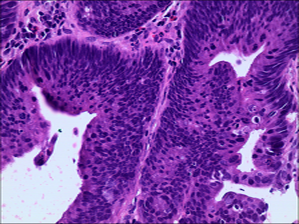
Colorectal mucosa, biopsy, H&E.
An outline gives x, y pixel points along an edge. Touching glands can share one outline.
Glands:
15,0 0,0 0,42 6,40 12,30 16,18
29,47 0,72 0,165 47,140 33,86 53,109 95,112 78,160 81,191 56,223 99,223 133,175 164,80 163,50 121,58 68,39
77,19 84,29 113,35 140,25 170,0 77,0
191,0 139,221 262,223 260,198 214,198 227,179 283,190 293,178 298,194 298,102 285,80 298,0
Impression: high-grade intraepithelial neoplasia.